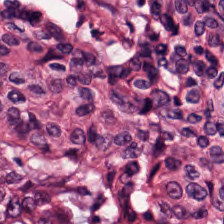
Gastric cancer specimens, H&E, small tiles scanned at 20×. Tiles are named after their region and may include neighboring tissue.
Region of tumor epithelium.